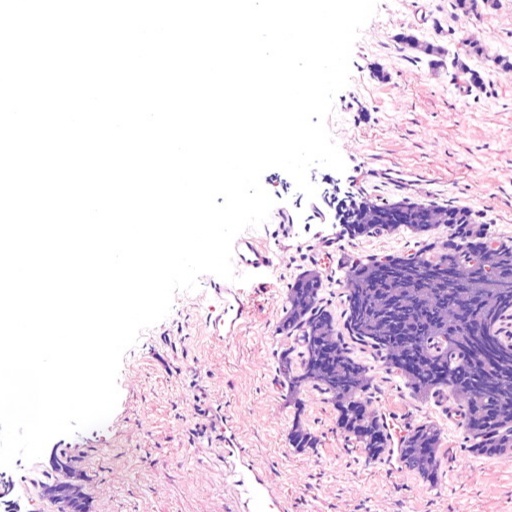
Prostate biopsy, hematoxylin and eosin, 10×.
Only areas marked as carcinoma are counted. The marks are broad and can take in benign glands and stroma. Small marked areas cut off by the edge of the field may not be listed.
Adenocarcinoma of the prostate, Gleason pattern 5 in about 35% of the tissue.